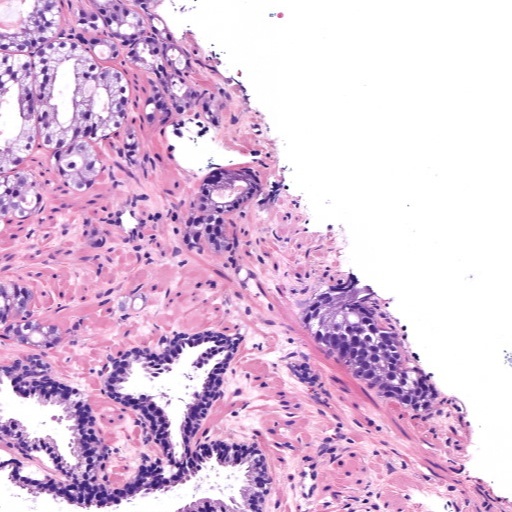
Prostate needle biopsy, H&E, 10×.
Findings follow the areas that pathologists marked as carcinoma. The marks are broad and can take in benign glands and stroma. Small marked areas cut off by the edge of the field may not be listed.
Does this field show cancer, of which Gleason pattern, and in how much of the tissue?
Yes: adenocarcinoma of the prostate, Gleason patterns 3 and 4.
Pattern 3 in under 5% and pattern 4 in under 5% of the tissue.